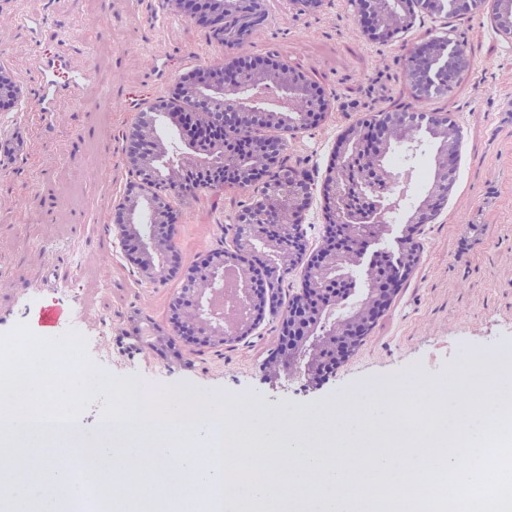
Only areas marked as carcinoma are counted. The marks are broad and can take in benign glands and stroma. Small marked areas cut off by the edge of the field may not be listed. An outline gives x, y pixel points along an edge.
Prostate biopsy, hematoxylin and eosin, 10×.
Adenocarcinoma, Gleason pattern 3 in about 80% of the tissue.
Pattern 3:
0,24 0,326 37,229 97,199 153,376 256,381 273,402 387,366 456,260 486,93 511,84 511,0 149,0 182,33 159,100 84,100 29,24